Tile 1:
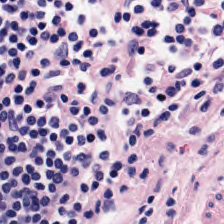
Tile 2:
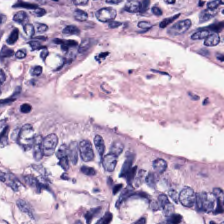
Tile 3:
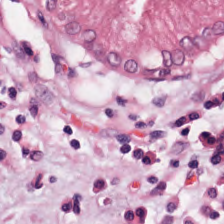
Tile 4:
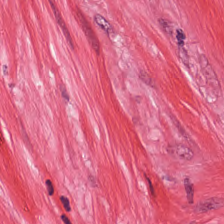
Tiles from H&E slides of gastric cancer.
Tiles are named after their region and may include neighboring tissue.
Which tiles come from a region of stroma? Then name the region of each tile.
None of them.
Tile 1: lymphocyte aggregate.
Tile 2: tumor epithelium.
Tile 3: normal gastric mucosa.
Tile 4: smooth muscle.